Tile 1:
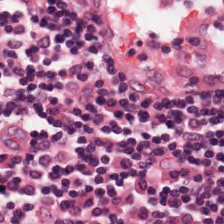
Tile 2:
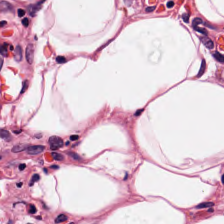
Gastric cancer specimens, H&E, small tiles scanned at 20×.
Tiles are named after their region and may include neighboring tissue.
Tile 1: lymphocyte aggregate.
Tile 2: adipose tissue.